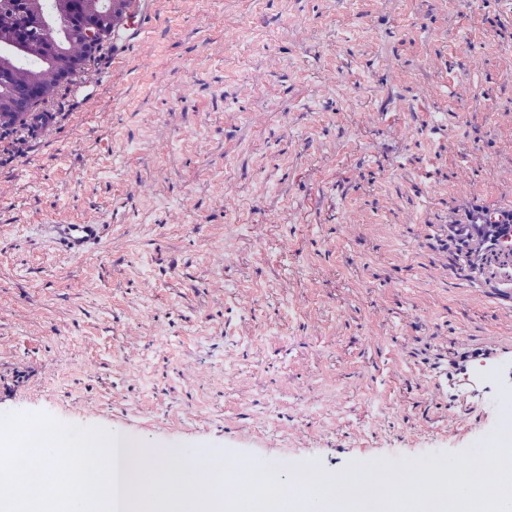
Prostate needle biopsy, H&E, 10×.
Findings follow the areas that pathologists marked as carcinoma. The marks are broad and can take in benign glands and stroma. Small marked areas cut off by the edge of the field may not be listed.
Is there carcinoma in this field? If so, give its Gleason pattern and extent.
Yes: adenocarcinoma, Gleason pattern 4.
Pattern 4 in about 5% of the tissue.
No cribriform glands.